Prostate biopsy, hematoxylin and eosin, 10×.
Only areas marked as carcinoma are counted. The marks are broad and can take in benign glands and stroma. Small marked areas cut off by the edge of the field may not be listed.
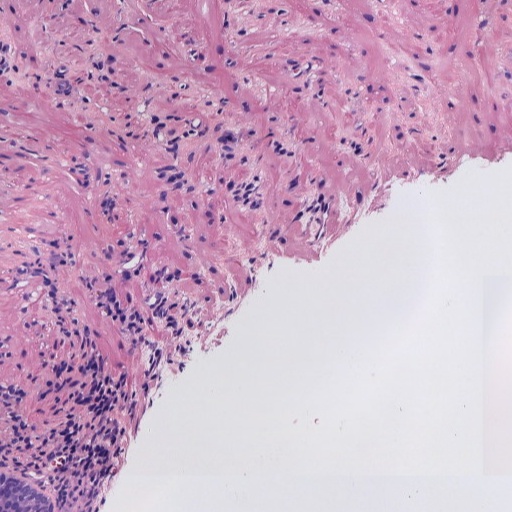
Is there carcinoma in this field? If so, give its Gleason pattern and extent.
No carcinoma. Benign prostate.